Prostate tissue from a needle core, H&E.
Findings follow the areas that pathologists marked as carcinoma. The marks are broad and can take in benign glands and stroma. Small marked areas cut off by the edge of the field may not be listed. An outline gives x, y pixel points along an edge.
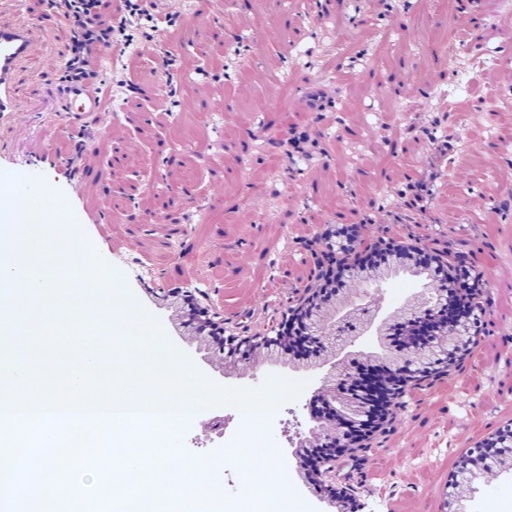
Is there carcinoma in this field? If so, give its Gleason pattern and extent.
No carcinoma. Benign prostate.